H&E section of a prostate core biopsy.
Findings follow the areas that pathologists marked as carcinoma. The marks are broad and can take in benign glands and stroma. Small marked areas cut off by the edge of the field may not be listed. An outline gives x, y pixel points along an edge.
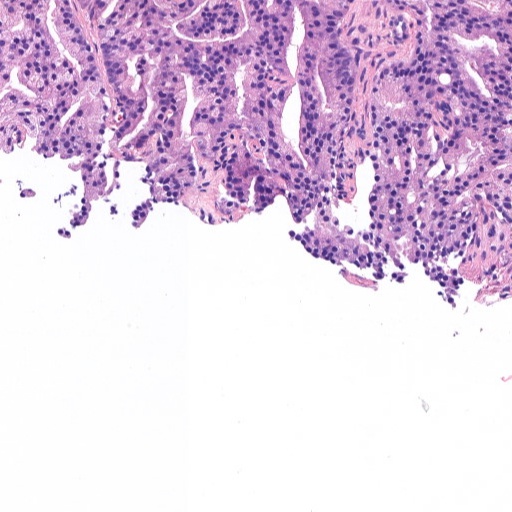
Diagnosis: adenocarcinoma
Gleason pattern 4: about 85% of the tissue
Pattern 4:
0,0 0,146 88,145 212,204 345,199 378,166 408,250 511,265 511,0